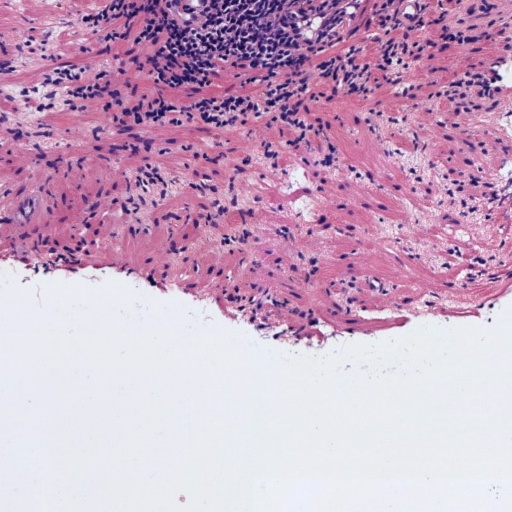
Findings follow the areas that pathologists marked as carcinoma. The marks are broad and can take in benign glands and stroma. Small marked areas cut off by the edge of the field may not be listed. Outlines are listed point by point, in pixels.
Prostate needle biopsy, H&E, 10×.
Benign prostatic tissue; no carcinoma.